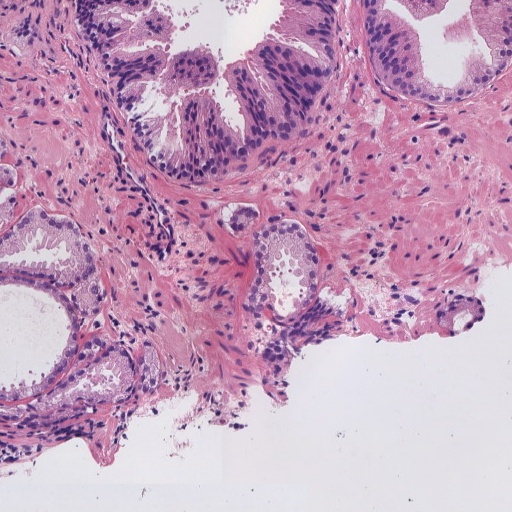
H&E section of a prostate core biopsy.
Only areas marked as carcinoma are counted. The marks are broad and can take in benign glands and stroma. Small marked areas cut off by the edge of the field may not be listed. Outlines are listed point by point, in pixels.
Adenocarcinoma, Gleason pattern 3 in about 10% of the tissue.
Pattern 3:
0,117 0,303 25,290 41,316 62,315 62,344 49,366 0,381 0,434 52,431 127,409 147,391 149,370 129,342 95,331 87,319 89,291 100,276 98,242 74,217 37,206 18,163 14,133